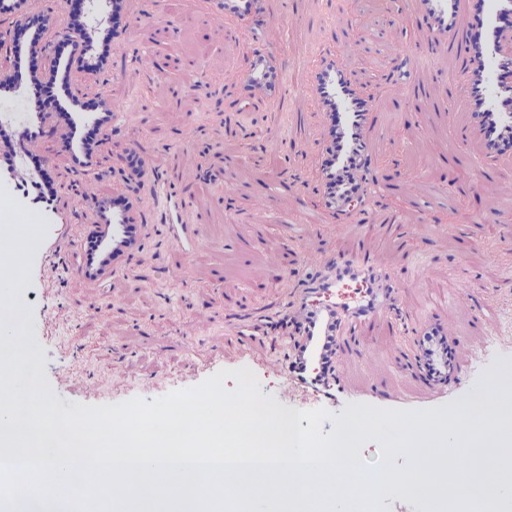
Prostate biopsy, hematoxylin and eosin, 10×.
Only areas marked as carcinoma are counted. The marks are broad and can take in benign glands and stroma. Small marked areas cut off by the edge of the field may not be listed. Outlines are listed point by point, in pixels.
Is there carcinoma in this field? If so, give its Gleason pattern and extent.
Benign prostatic tissue; no carcinoma.